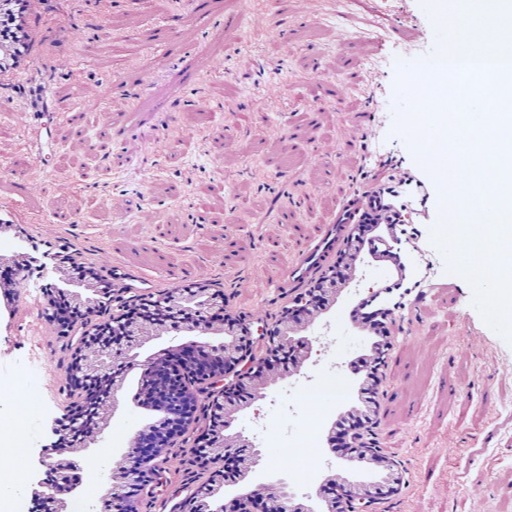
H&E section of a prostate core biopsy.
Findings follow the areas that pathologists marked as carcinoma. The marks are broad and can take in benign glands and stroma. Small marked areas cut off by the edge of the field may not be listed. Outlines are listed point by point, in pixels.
Benign prostatic tissue; no carcinoma.